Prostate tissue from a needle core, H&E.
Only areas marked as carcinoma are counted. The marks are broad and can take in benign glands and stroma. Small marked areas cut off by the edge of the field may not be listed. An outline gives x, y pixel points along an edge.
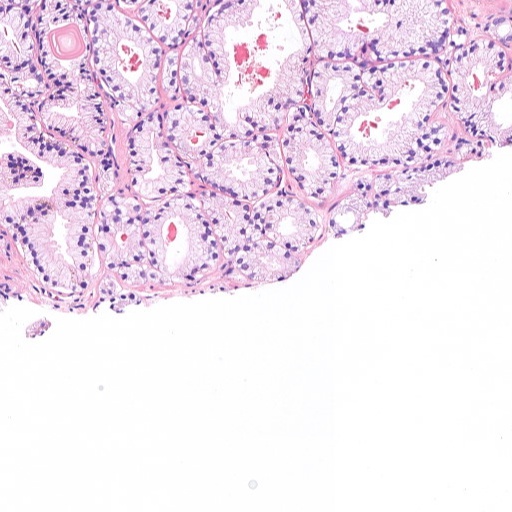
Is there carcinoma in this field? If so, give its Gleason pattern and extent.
Yes: prostatic adenocarcinoma, Gleason pattern 3.
Pattern 3 in nearly all of the tissue.
Pattern 3:
0,0 0,242 35,296 200,292 294,258 358,177 453,133 511,144 511,0 428,0 420,41 399,0 360,0 327,38 351,0 285,0 302,47 280,64 263,30 215,47 256,0